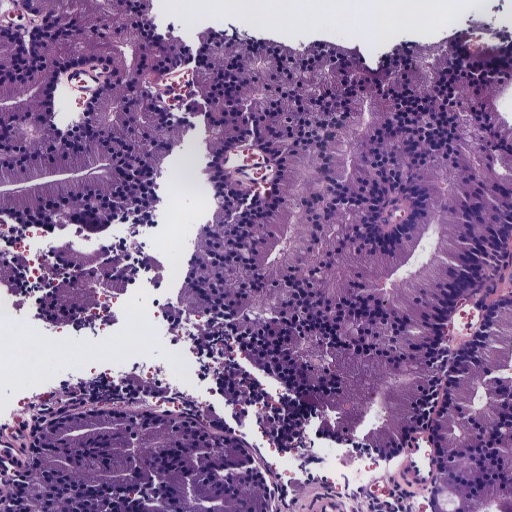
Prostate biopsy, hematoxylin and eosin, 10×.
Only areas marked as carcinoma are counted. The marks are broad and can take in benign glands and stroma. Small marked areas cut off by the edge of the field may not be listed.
Prostatic adenocarcinoma, Gleason pattern 4 in about 90% of the tissue.
Cribriform glands are present.